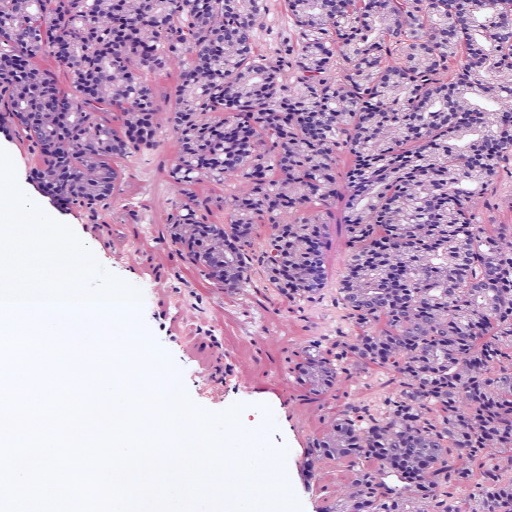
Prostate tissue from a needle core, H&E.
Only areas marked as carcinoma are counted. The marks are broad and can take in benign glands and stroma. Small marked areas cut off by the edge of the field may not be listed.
Prostatic adenocarcinoma, Gleason pattern 4 in nearly all of the tissue.
Cribriform pattern: absent.